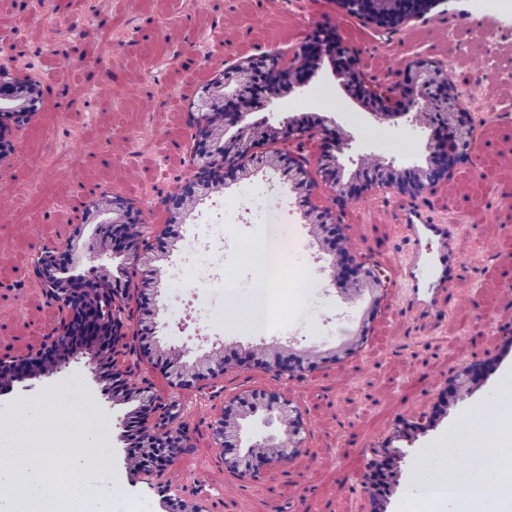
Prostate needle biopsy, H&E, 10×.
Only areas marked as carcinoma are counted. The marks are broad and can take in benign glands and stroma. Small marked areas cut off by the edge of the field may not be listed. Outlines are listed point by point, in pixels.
Benign prostatic tissue; no carcinoma.